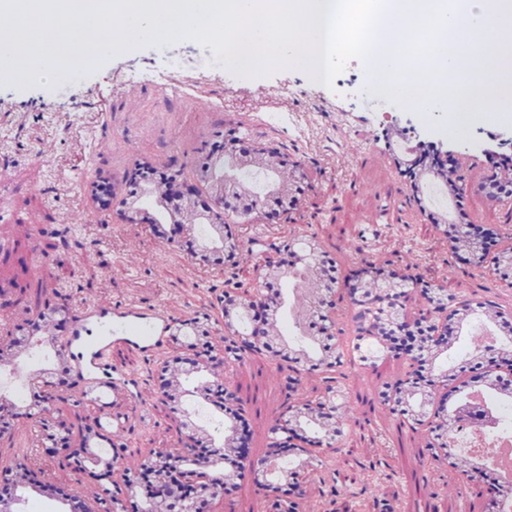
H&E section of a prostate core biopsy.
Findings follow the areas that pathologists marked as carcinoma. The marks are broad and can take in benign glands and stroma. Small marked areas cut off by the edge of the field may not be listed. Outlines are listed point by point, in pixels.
Diagnosis: prostatic adenocarcinoma
Gleason pattern 4: about 55% of the tissue
Cribriform pattern: absent.
Pattern 4:
414,277 376,267 335,279 298,237 314,179 269,140 222,130 177,183 142,157 116,161 109,221 222,298 170,322 100,312 1,344 0,438 23,432 60,452 3,464 0,511 32,499 64,511 228,511 231,497 286,508 349,444 352,384 381,380 416,347
406,132 409,174 428,193 434,192 436,200 473,207 488,230 511,247 511,148 488,148 429,163 430,149 413,132
511,291 436,337 413,390 413,428 434,433 466,466 474,511 476,487 477,511 511,511 511,433 492,408 493,397 511,400